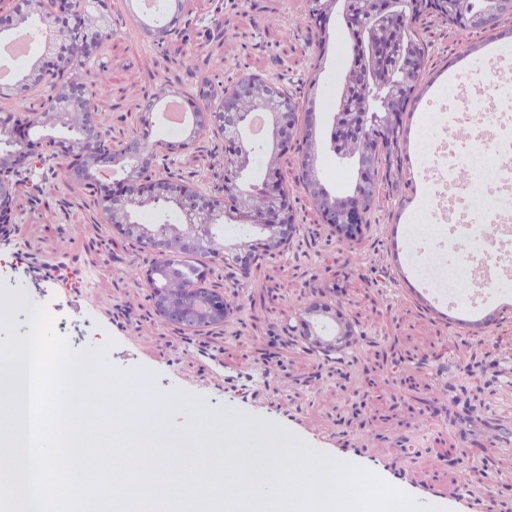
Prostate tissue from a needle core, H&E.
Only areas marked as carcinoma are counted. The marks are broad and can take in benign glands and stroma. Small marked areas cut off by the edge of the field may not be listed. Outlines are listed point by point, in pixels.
Prostatic adenocarcinoma, Gleason pattern 4 in about 45% and pattern 3 in about 10% of the tissue.
Pattern 4:
0,252 16,228 16,170 46,153 92,186 100,222 141,259 149,313 188,334 227,323 226,298 246,285 257,258 298,234 297,191 350,245 366,242 382,173 382,199 396,202 394,144 426,70 418,15 435,11 460,34 483,36 500,28 511,4 304,0 316,54 300,74 246,71 214,91 163,85 119,148 83,84 124,39 119,0 16,0 0,8
Pattern 3:
122,0 124,17 132,32 139,39 156,45 163,45 175,39 196,16 197,0 172,0 172,10 164,21 148,20 148,12 156,10 160,6 160,0
293,306 286,316 286,325 292,343 306,359 318,362 343,359 359,345 361,336 352,319 359,314 351,314 341,302 320,299
511,23 448,60 412,109 404,138 408,180 381,239 389,285 383,298 398,293 450,328 511,328 511,299 490,299 495,278 511,283 511,213 498,210 477,231 480,249 467,250 459,232 477,227 467,202 473,178 458,164 459,145 479,143 488,150 499,132 511,131 511,103 497,102 501,86 511,85 511,61 501,51 501,43 511,41; excluding 420,184 432,185 433,209 428,214 446,226 446,237 439,239 435,246 462,255 468,263 467,315 460,314 460,303 456,299 431,295 425,285 416,285 405,268 400,228 405,214 419,196